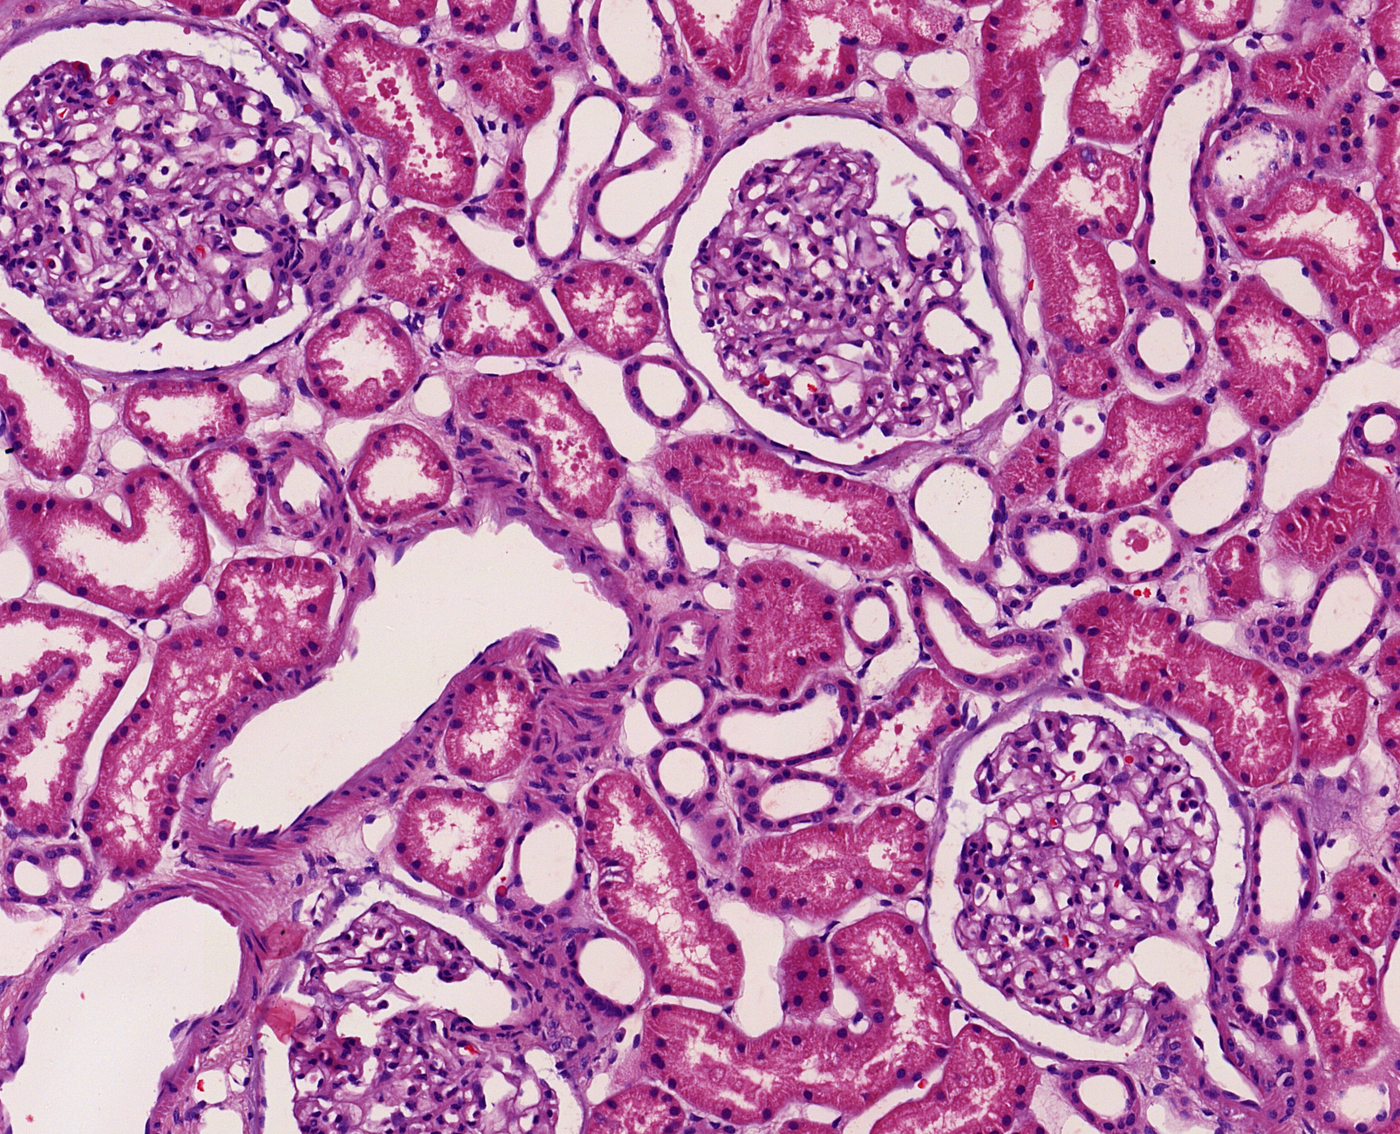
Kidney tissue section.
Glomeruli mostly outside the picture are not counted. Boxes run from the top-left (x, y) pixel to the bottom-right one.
Normal glomerulus: (0, 11) to (389, 390) (cut by the edge)
Normal glomerulus: (245, 875) to (598, 1133) (cut by the edge)
Normal glomerulus: (654, 103) to (1036, 486)
Normal glomerulus: (905, 686) to (1255, 1074)
4 glomeruli, none sclerosed.